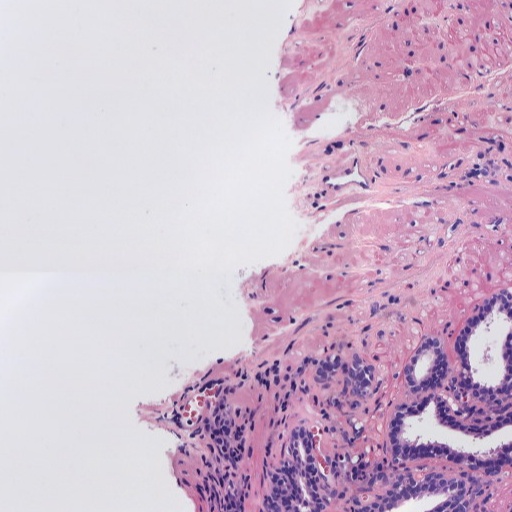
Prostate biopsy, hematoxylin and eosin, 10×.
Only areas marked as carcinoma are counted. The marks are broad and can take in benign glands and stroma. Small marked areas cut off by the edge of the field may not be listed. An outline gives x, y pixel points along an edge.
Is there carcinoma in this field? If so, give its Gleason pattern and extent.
Benign prostatic tissue; no carcinoma.